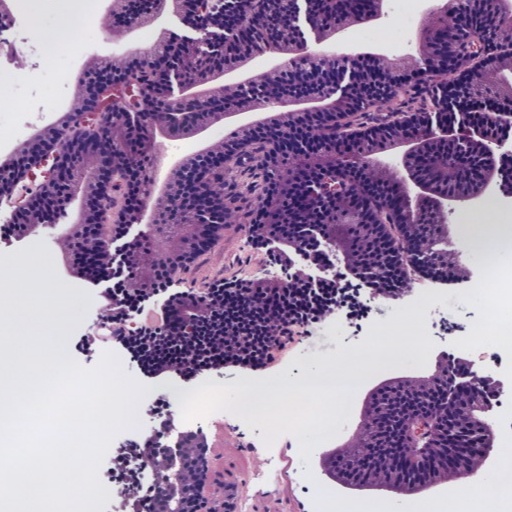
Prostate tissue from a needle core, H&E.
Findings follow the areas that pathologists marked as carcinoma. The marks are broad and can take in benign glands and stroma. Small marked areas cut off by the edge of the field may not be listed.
Prostatic adenocarcinoma, Gleason pattern 4 in about 80% of the tissue.
No cribriform glands.